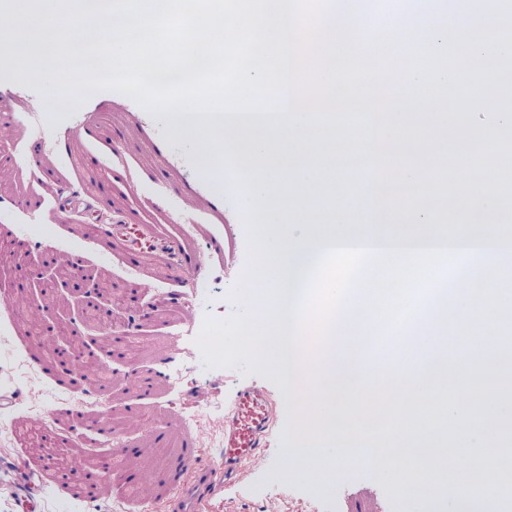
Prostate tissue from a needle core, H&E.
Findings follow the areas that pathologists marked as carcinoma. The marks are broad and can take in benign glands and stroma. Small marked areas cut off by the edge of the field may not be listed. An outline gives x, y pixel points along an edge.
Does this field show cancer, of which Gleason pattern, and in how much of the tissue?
Benign prostatic tissue; no carcinoma.